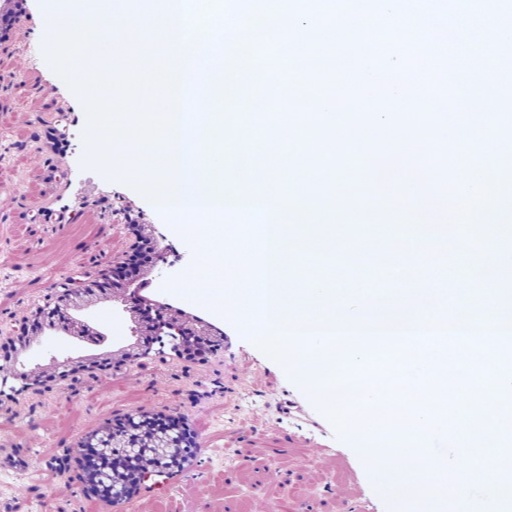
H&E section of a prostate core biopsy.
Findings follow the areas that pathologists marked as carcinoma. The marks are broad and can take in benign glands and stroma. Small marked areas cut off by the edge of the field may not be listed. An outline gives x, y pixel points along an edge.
Benign prostatic tissue; no carcinoma.